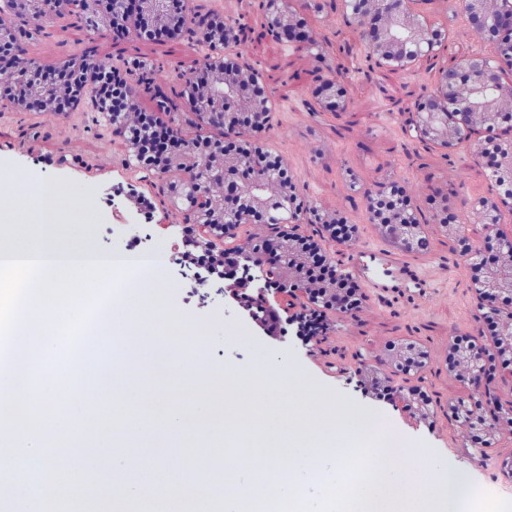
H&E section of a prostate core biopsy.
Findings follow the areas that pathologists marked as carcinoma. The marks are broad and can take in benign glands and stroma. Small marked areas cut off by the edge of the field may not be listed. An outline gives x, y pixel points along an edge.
Diagnosis: adenocarcinoma
Gleason pattern 4: nearly all of the tissue
No cribriform glands.
Pattern 4:
0,0 0,102 95,126 293,337 511,478 511,0